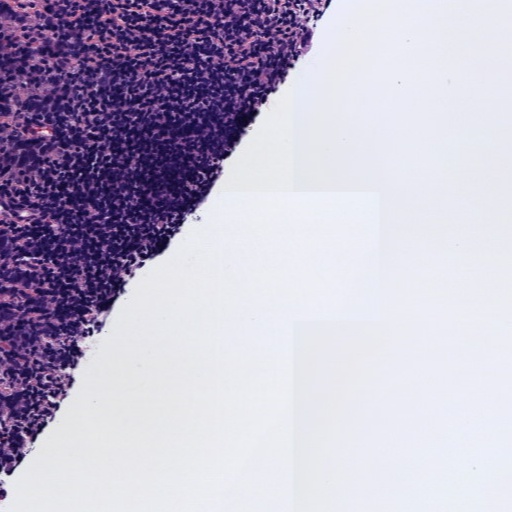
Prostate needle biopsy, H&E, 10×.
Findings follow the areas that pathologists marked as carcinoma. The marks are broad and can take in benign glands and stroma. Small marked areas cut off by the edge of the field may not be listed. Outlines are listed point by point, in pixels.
Adenocarcinoma of the prostate, Gleason pattern 5 in nearly all of the tissue.
Pattern 5:
(335, 0) (0, 0) (0, 505)